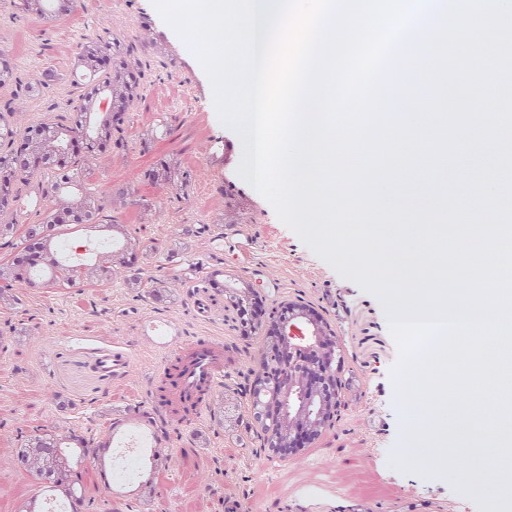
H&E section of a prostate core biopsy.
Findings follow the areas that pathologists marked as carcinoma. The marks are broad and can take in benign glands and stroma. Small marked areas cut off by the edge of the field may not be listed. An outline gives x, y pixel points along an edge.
Adenocarcinoma of the prostate, Gleason pattern 4 in about 50% of the tissue.
Pattern 4:
(328, 320) (298, 299) (276, 300) (265, 312) (265, 372) (243, 420) (218, 424) (205, 436) (157, 402) (102, 406) (52, 394) (41, 410) (24, 418) (0, 414) (1, 448) (16, 470) (36, 482) (15, 511) (56, 511) (57, 503) (65, 503) (66, 511) (179, 511) (162, 489) (168, 471) (211, 510) (184, 450) (190, 444) (231, 443) (238, 435) (276, 461) (295, 463) (330, 431) (340, 409) (335, 332)
(131, 34) (108, 47) (76, 48) (66, 81) (60, 65) (18, 81) (13, 97) (38, 112) (27, 126) (0, 117) (0, 364) (12, 344) (52, 317) (37, 294) (55, 292) (62, 272) (119, 280) (140, 311) (166, 317) (174, 299) (152, 271) (163, 248) (181, 241) (206, 252) (169, 268) (177, 285) (211, 285) (215, 268) (261, 257) (254, 225) (224, 233) (214, 221) (178, 217) (202, 184) (196, 159) (172, 148) (189, 133) (189, 114) (130, 121) (144, 82)
(82, 0) (8, 0) (11, 19) (0, 26) (0, 109) (5, 106) (15, 77) (15, 65) (5, 48) (3, 38) (12, 32) (70, 37) (82, 25) (85, 17)